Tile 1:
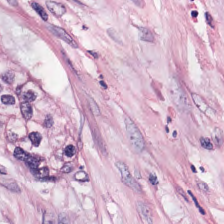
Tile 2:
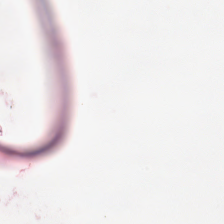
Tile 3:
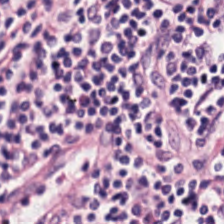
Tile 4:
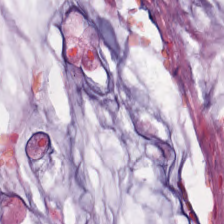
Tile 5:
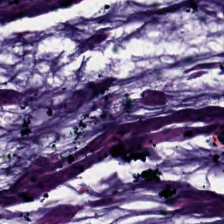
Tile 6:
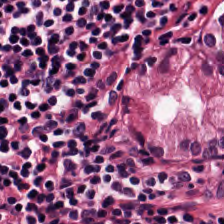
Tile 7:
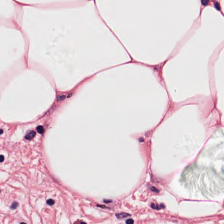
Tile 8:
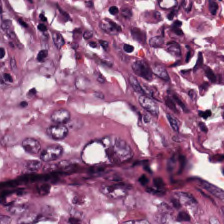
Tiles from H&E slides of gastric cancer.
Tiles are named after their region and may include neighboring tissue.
Tile 1: stroma.
Tile 2: mucin.
Tile 3: lymphocyte aggregate.
Tile 4: mucin.
Tile 5: mucin.
Tile 6: lymphocyte aggregate.
Tile 7: adipose tissue.
Tile 8: tumor epithelium.